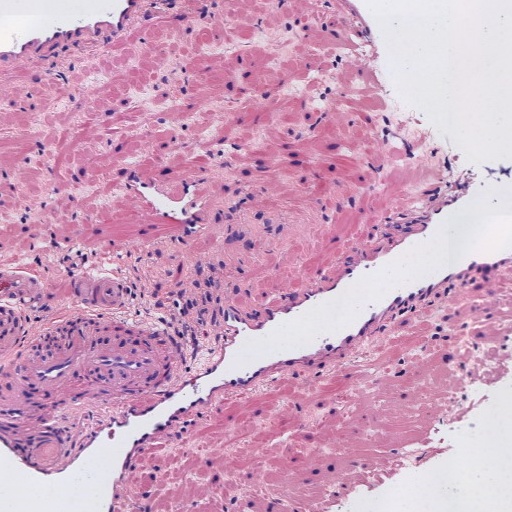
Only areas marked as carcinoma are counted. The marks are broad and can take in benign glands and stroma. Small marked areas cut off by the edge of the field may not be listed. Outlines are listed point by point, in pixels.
H&E section of a prostate core biopsy.
No carcinoma. Benign prostate.